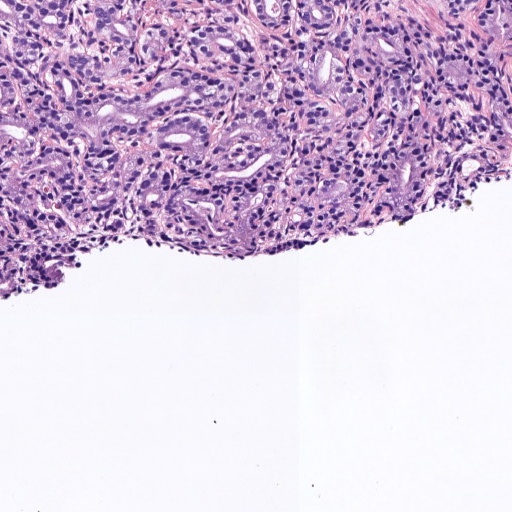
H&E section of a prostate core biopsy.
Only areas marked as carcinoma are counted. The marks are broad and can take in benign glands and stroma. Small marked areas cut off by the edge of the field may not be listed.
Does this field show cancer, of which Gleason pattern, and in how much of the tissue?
Yes: prostatic adenocarcinoma, Gleason pattern 4.
Pattern 4 in nearly all of the tissue.